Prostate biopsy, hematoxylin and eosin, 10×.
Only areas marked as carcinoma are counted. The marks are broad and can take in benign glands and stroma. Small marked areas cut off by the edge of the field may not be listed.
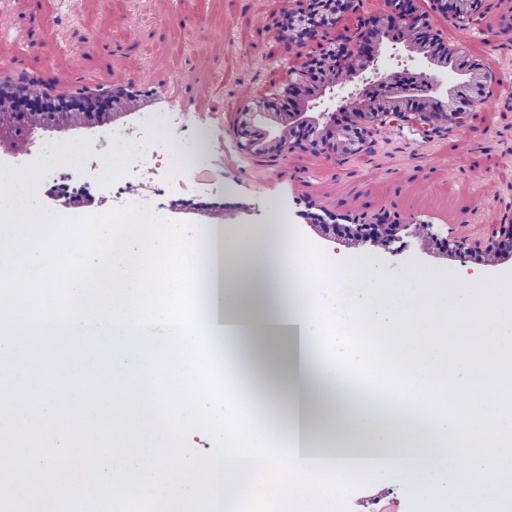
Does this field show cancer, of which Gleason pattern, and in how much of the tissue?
Benign prostatic tissue; no carcinoma.